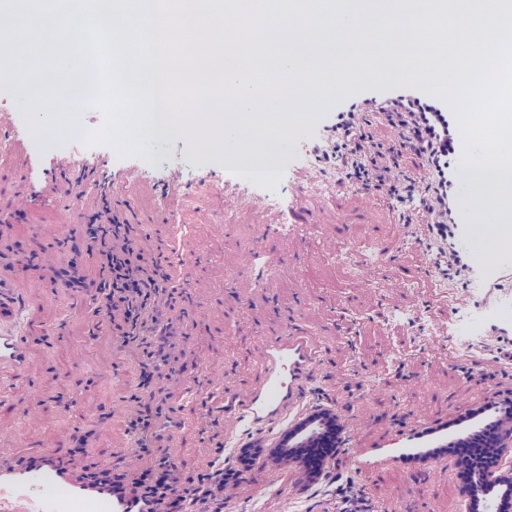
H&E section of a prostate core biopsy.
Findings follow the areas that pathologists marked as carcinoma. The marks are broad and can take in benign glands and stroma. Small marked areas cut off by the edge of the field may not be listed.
Benign prostatic tissue; no carcinoma.